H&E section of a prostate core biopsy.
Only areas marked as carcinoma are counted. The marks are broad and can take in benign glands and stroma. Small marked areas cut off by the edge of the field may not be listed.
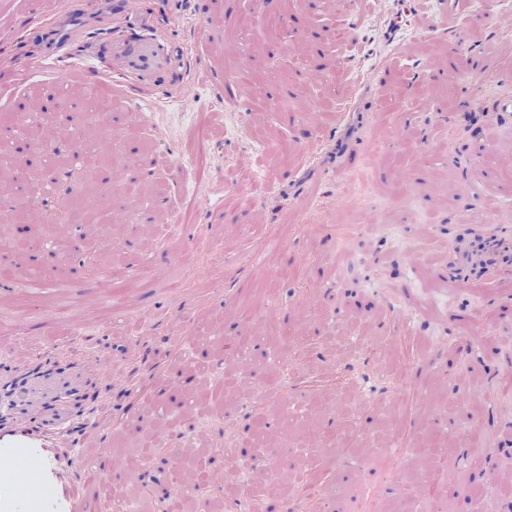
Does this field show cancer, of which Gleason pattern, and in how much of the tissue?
No carcinoma. Benign prostate.